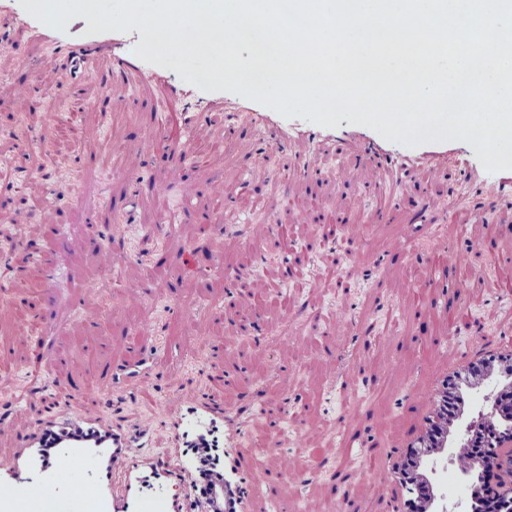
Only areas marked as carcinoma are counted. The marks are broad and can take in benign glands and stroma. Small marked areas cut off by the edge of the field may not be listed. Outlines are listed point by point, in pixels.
Prostate needle biopsy, H&E, 10×.
No carcinoma. Benign prostate.